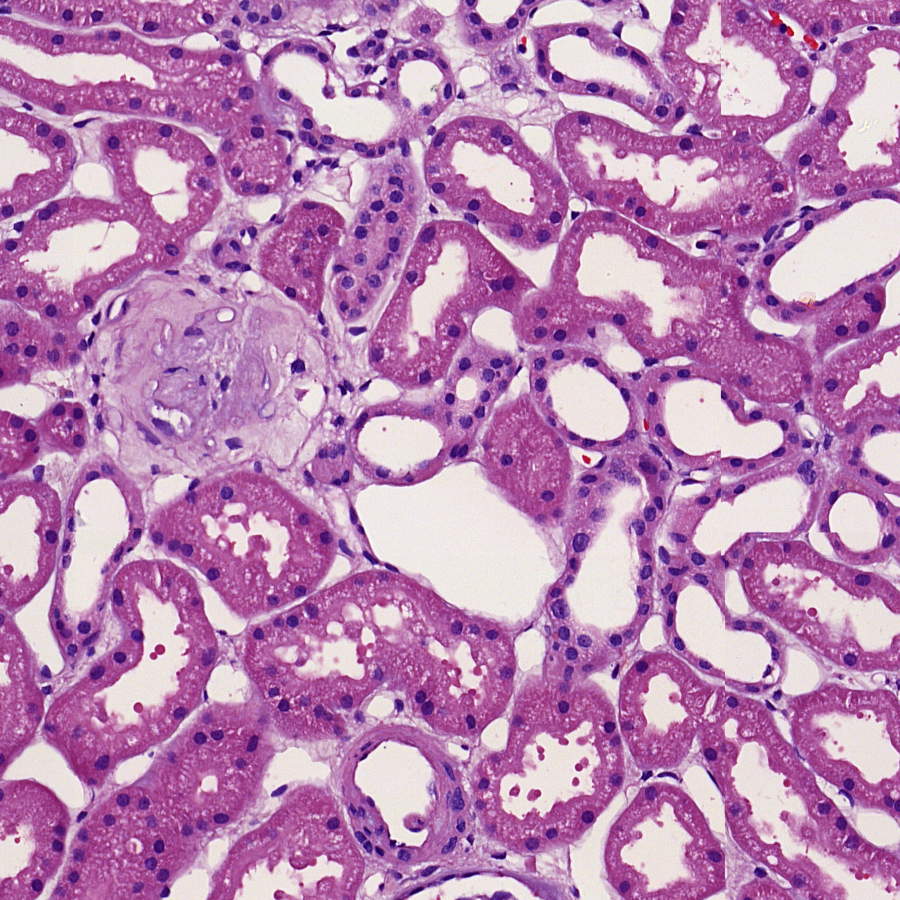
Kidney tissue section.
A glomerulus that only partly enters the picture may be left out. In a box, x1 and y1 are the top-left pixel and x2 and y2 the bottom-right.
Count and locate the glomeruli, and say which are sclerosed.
One sclerotic glomerulus.
Sclerotic:
- x1=89 y1=257 x2=347 y2=504